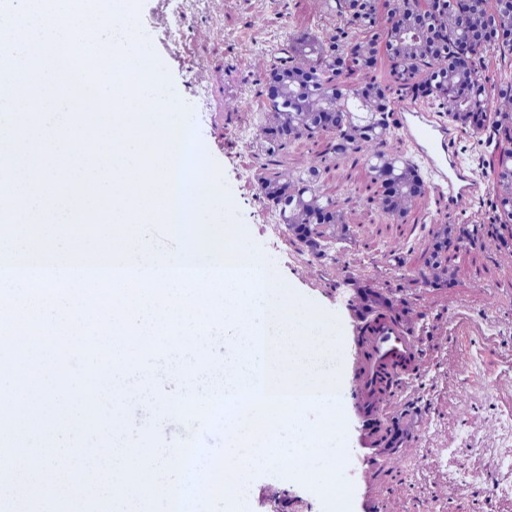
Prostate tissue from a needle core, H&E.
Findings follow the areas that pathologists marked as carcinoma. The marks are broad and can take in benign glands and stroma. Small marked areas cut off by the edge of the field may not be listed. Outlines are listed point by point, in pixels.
Diagnosis: adenocarcinoma
Gleason pattern 4: about 80% of the tissue
Pattern 4:
173,0 184,92 281,264 438,368 511,378 511,0